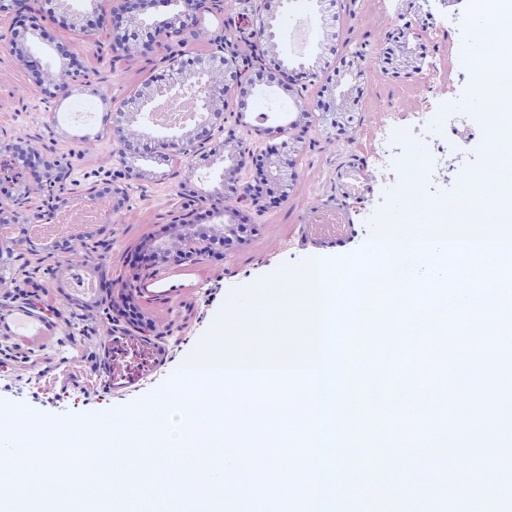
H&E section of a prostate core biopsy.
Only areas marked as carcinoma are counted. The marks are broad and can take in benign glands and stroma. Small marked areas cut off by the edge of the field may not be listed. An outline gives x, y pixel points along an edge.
Prostatic adenocarcinoma, Gleason pattern 3 in nearly all of the tissue.
Pattern 3:
0,394 122,401 225,281 352,244 396,178 379,135 400,107 422,130 458,0 314,0 299,62 277,34 293,0 0,0